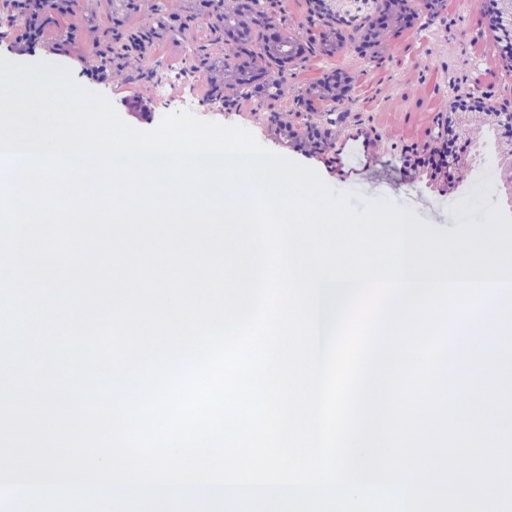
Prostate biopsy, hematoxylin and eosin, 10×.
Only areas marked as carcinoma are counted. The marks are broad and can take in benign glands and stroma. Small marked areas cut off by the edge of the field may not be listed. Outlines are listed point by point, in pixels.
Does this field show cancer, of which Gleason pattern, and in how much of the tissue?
Yes: adenocarcinoma of the prostate, Gleason pattern 4.
Pattern 4 in about 50% of the tissue.
Pattern 4:
0,37 16,20 9,51 28,56 54,27 58,34 50,56 74,63 79,78 92,86 109,82 114,93 168,82 176,70 178,77 198,78 207,93 200,103 208,117 232,115 262,98 263,111 272,118 266,139 280,139 300,157 319,158 329,153 338,126 357,106 338,98 341,90 405,34 411,11 425,29 449,0 386,0 364,29 334,34 310,23 302,42 292,36 291,15 280,4 260,13 248,1 0,0